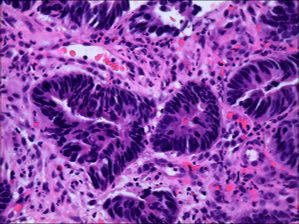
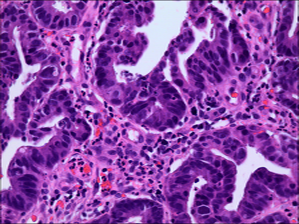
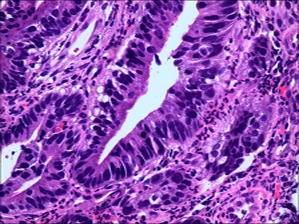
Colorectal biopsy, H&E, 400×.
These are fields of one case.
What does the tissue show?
Colorectal adenocarcinoma.